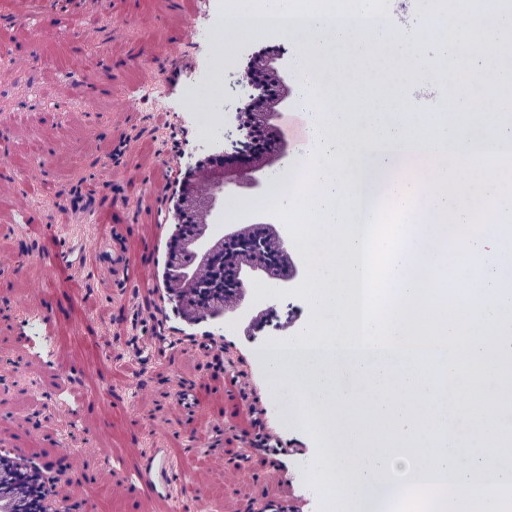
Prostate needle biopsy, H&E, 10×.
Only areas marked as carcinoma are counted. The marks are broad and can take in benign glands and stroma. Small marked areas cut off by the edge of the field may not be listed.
Benign prostatic tissue; no carcinoma.